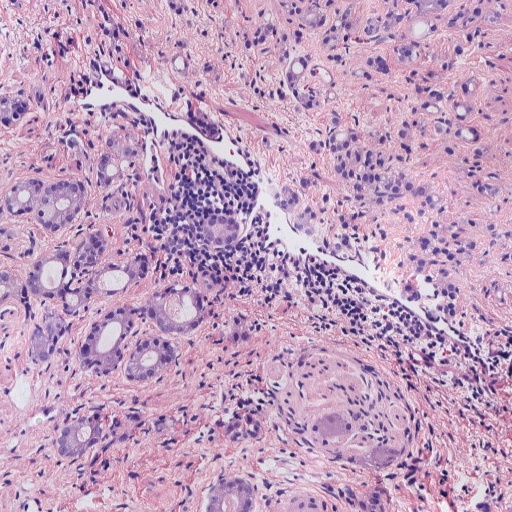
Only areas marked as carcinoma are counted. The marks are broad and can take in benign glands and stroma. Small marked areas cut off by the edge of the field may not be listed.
Prostate needle biopsy, H&E, 10×.
Adenocarcinoma, Gleason pattern 5 in about 35% and pattern 3 in about 15% of the tissue.